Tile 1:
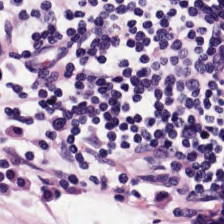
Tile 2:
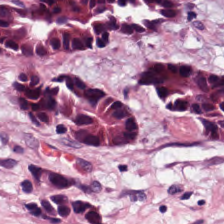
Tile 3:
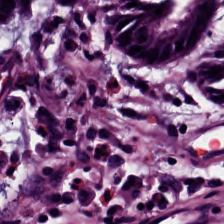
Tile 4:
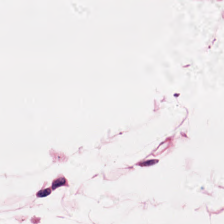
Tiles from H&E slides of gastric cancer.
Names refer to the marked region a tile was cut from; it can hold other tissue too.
Tile 1: lymphocyte aggregate.
Tile 2: tumor epithelium.
Tile 3: tumor epithelium.
Tile 4: mucin.